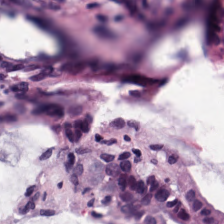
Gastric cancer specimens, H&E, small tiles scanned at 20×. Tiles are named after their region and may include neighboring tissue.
Region of tumor epithelium.
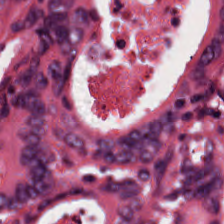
Region of tumor epithelium.
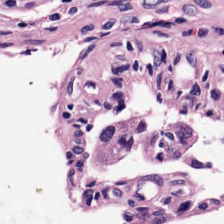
Region of tumor epithelium.
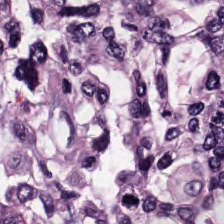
Region of tumor epithelium.